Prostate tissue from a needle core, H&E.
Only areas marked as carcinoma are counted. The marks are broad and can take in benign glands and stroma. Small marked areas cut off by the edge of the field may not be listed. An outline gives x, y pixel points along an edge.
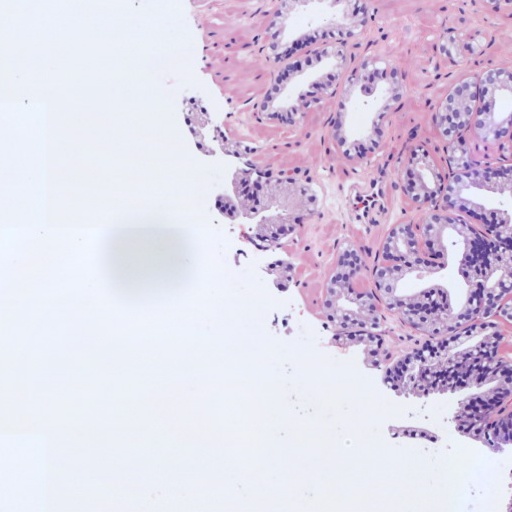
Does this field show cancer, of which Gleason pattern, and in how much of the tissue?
Yes: adenocarcinoma, Gleason pattern 3.
Pattern 3 in about 55% of the tissue.
Pattern 3:
(285, 0) (247, 64) (247, 127) (341, 164) (396, 155) (402, 177) (380, 236) (328, 244) (308, 299) (324, 336) (455, 331) (503, 315) (491, 317) (511, 293) (511, 109) (498, 109) (498, 95) (511, 95) (511, 62) (433, 85) (409, 49) (384, 41) (377, 0)